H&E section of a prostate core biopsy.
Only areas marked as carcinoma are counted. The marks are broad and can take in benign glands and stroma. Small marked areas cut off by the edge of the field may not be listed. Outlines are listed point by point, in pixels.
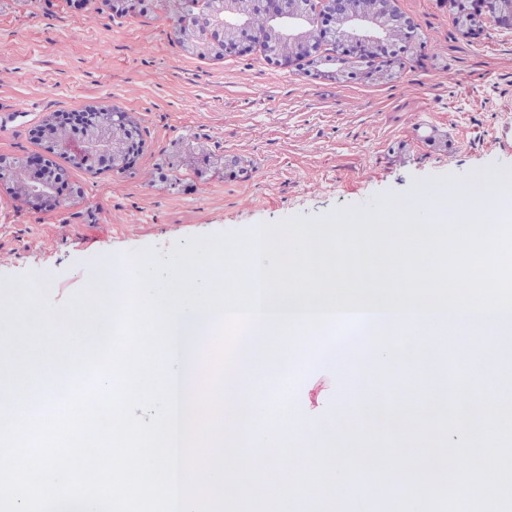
Diagnosis: adenocarcinoma of the prostate
Gleason pattern 4: about 55% of the tissue
Pattern 4:
(0, 106) (0, 236) (105, 236) (255, 184) (251, 153) (224, 137) (62, 101)
(0, 0) (0, 26) (51, 26) (286, 91) (350, 94) (511, 50) (511, 0)